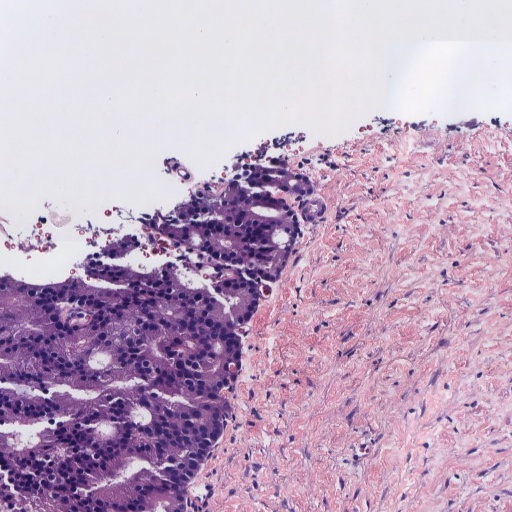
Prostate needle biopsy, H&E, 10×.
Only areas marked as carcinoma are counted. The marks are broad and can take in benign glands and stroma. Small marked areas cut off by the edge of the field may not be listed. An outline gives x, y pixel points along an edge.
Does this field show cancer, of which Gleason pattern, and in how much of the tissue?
Yes: prostatic adenocarcinoma, Gleason pattern 4.
Pattern 4 in about 40% of the tissue.
There is a cribriform component.
Pattern 4:
(311, 175) (249, 166) (65, 284) (0, 282) (0, 511) (194, 511) (243, 344) (328, 220)